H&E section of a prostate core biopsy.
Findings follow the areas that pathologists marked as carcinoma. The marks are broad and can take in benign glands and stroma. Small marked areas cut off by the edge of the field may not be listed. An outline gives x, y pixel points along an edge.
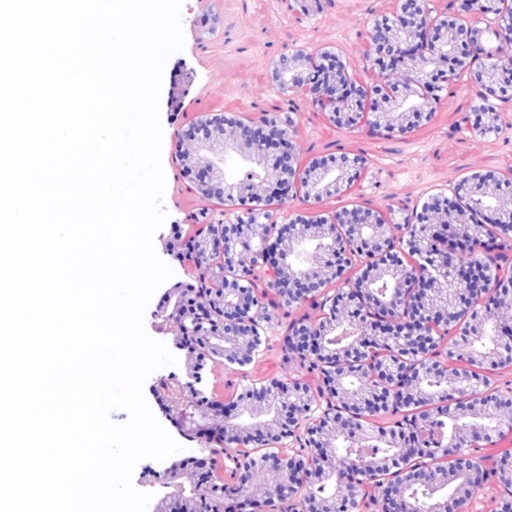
Diagnosis: adenocarcinoma of the prostate
Gleason pattern 3: nearly all of the tissue
Pattern 3:
511,0 357,0 266,43 169,142 178,278 147,325 182,367 148,394 194,452 145,462 156,511 511,511